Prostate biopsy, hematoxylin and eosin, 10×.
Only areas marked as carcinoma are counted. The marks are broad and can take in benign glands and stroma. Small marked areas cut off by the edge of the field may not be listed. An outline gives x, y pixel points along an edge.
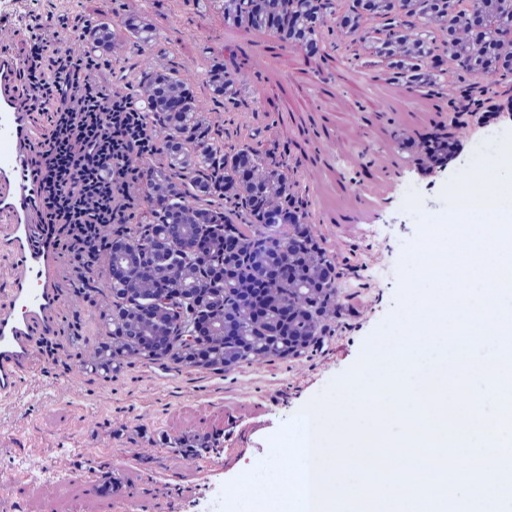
Diagnosis: adenocarcinoma
Gleason pattern 4: about 10% of the tissue
Gleason pattern 5: about 5% of the tissue
No cribriform glands.
Pattern 4:
120,0 237,53 329,74 322,57 443,92 424,95 440,101 511,75 511,0
Pattern 5:
147,65 144,101 151,118 217,176 234,210 255,227 281,231 294,248 313,253 336,275 343,259 318,188 250,143 229,147 214,128 208,99 187,70 170,63